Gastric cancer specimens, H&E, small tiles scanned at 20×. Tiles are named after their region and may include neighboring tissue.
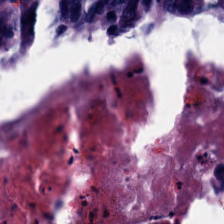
Debris.
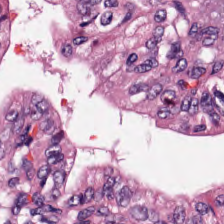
Tumor epithelium.
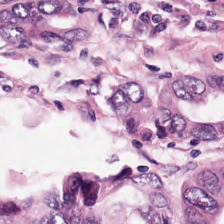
Tumor epithelium.
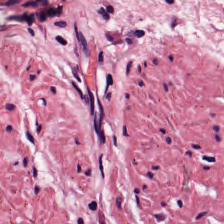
Muscle.